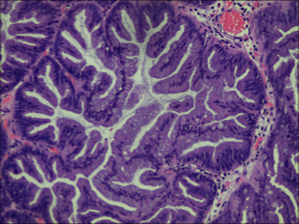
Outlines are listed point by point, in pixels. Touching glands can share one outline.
Colorectal mucosa, biopsy, H&E.
Glands:
58,5 0,0 0,93 12,88 49,44 60,13
254,63 169,0 117,0 105,29 96,6 78,4 55,53 82,86 45,56 15,98 23,136 59,154 13,154 0,209 15,203 46,223 202,223 215,183 180,172 170,184 157,170 173,156 209,170 248,156 264,104
0,216 0,223 36,223 34,220 17,212 8,212
298,0 274,0 254,14 276,119 260,156 258,190 237,190 212,223 298,223
Impression: serrated adenoma.